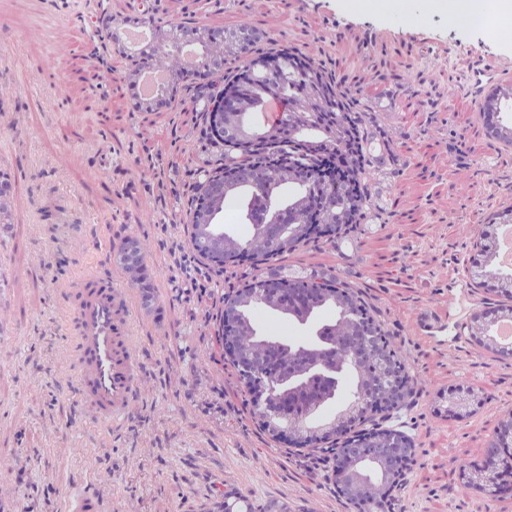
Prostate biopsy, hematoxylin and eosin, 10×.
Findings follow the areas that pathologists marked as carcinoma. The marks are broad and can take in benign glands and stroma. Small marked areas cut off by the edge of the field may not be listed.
Adenocarcinoma of the prostate, Gleason pattern 3 in about 5% and pattern 4 in under 5% of the tissue.